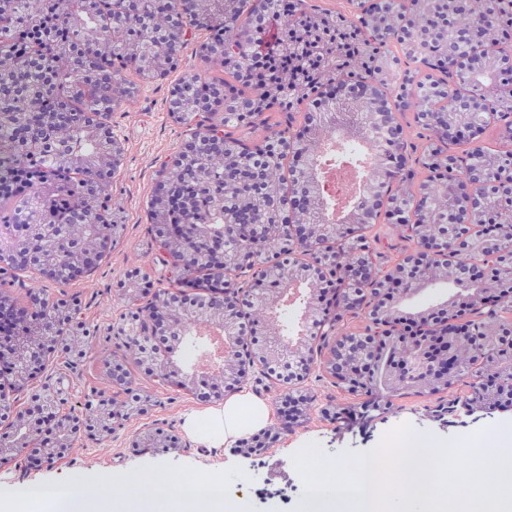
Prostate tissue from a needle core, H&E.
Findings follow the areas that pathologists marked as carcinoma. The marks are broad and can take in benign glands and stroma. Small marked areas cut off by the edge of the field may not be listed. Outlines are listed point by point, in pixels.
Prostatic adenocarcinoma, Gleason pattern 4 in nearly all of the tissue.
Pattern 4:
0,0 0,449 511,398 511,0